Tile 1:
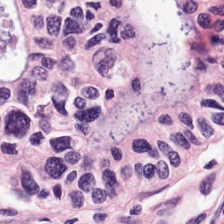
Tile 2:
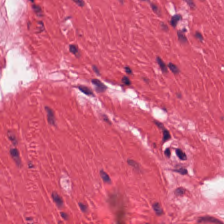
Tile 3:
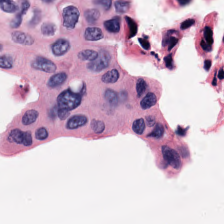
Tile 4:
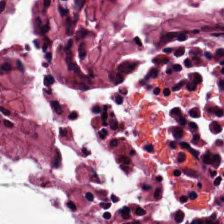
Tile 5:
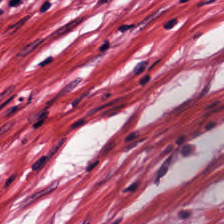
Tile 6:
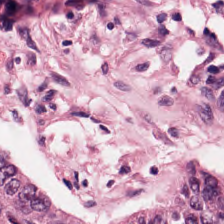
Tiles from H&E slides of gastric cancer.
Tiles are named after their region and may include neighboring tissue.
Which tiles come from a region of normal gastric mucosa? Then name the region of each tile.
None of them.
Tile 1: tumor epithelium.
Tile 2: smooth muscle.
Tile 3: tumor epithelium.
Tile 4: debris.
Tile 5: smooth muscle.
Tile 6: stroma.